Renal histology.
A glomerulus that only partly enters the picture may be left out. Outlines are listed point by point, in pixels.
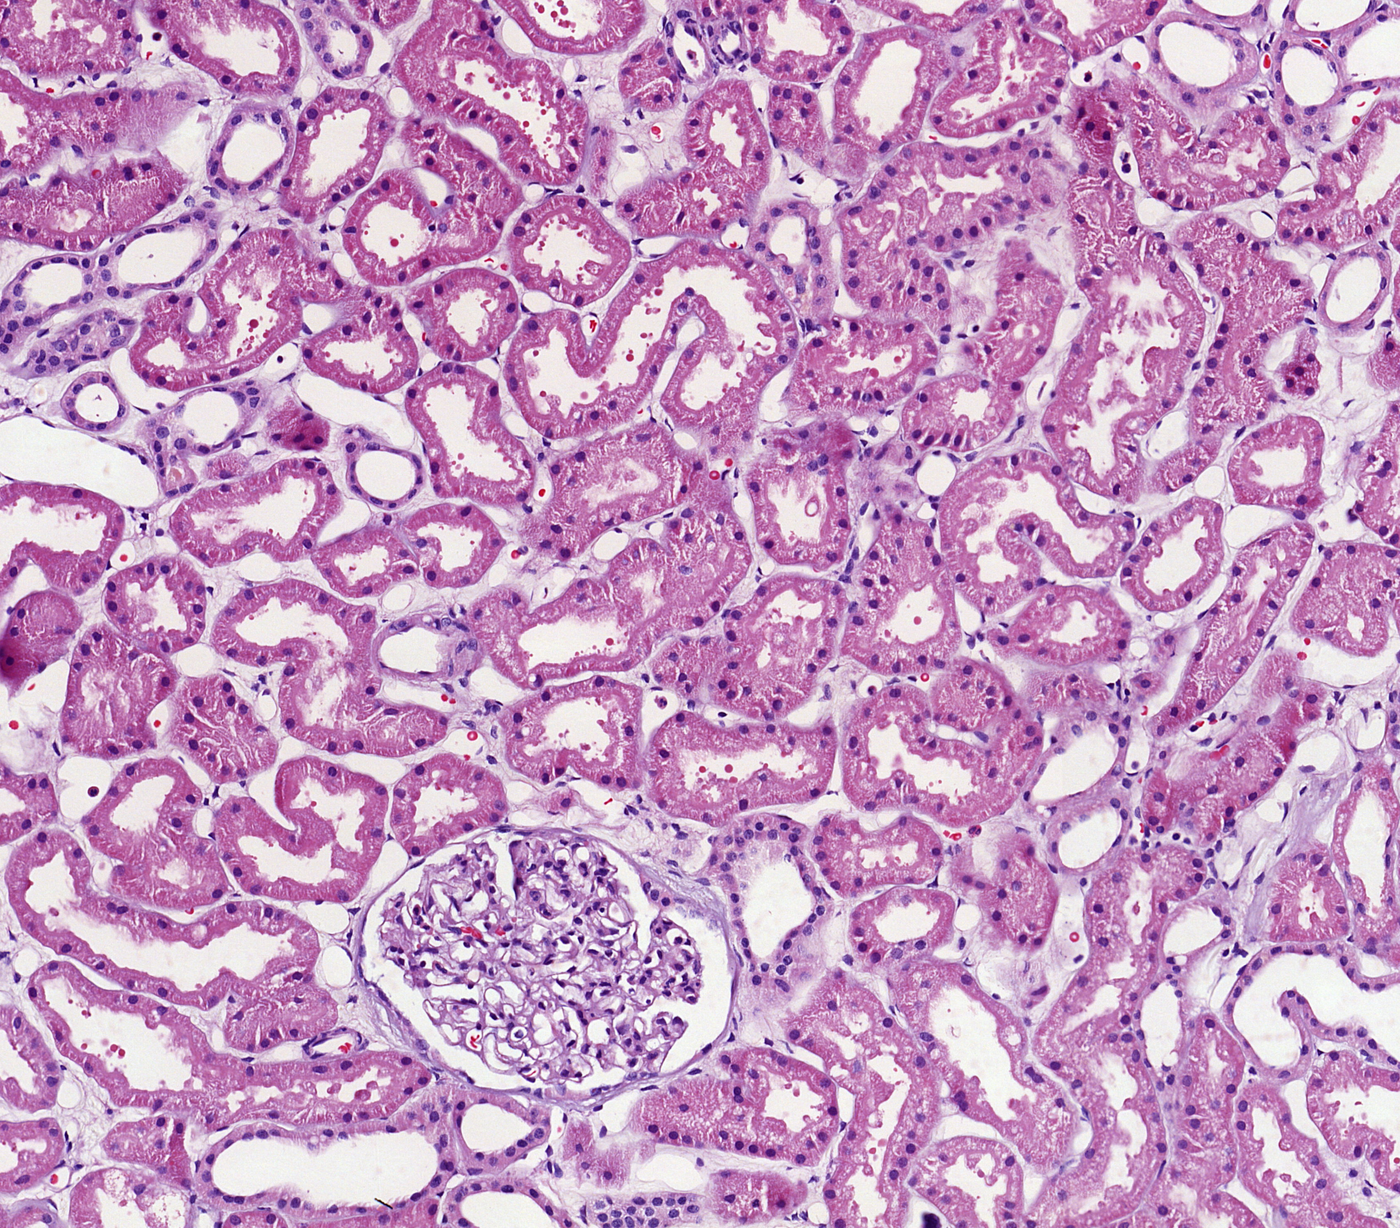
Non-sclerosed glomerulus: 756,928 705,847 623,815 530,818 364,898 343,989 402,1059 485,1104 582,1110 671,1084 737,1020
One non-sclerosed glomerulus.